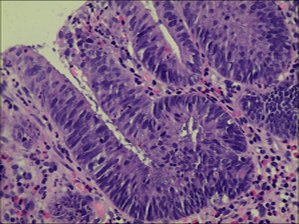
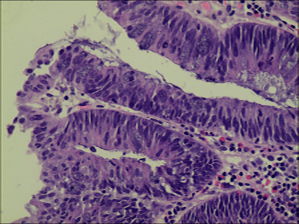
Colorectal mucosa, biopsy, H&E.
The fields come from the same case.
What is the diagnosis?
High-grade intraepithelial neoplasia.